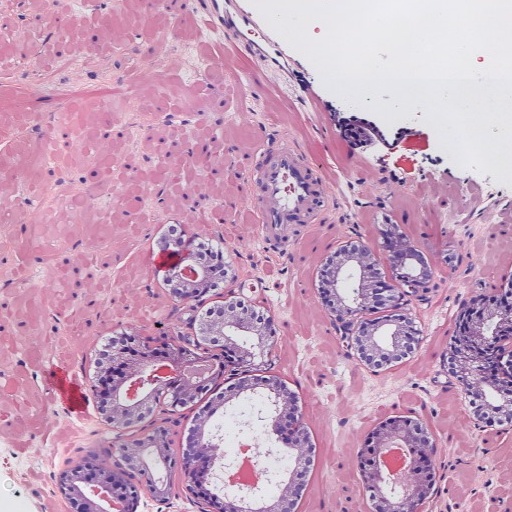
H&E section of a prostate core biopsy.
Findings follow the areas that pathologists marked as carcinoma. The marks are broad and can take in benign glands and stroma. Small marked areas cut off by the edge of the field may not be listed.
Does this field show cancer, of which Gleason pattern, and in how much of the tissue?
Yes: prostatic adenocarcinoma, Gleason pattern 3.
Pattern 3 in about 65% of the tissue.